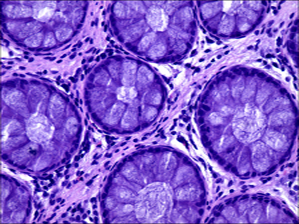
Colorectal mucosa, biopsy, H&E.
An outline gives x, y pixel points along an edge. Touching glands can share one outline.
Crypts:
0,28 30,50 57,48 79,31 88,0 0,0
0,83 0,160 28,174 52,172 68,163 81,137 78,110 70,97 37,80
0,170 0,223 28,223 31,190
110,56 96,62 85,75 85,106 100,128 131,133 153,122 166,102 165,87 151,65 128,56
99,189 103,223 199,223 205,207 206,182 198,165 170,146 129,153
112,0 112,31 123,47 157,63 180,60 191,49 196,35 192,0
212,76 196,100 194,119 201,142 227,171 270,174 290,153 298,131 298,108 272,76 241,64
198,0 198,11 204,28 220,38 245,36 265,17 270,7 270,0
205,223 298,223 298,216 282,200 268,193 251,193 226,199 216,205
Findings: benign colorectal glands without dysplasia.